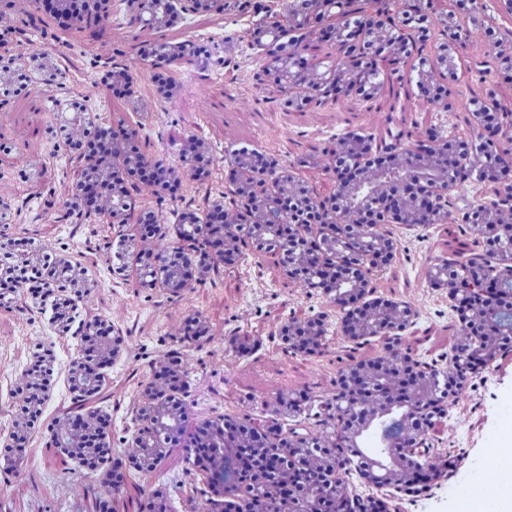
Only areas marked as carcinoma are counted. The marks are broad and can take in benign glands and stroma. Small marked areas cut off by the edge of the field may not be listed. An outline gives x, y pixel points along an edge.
H&E section of a prostate core biopsy.
Adenocarcinoma of the prostate, Gleason pattern 4 in nearly all of the tissue.
Pattern 4:
0,0 0,511 424,511 511,375 511,0